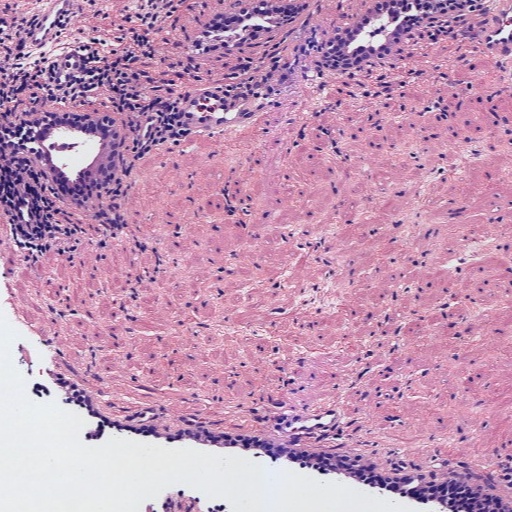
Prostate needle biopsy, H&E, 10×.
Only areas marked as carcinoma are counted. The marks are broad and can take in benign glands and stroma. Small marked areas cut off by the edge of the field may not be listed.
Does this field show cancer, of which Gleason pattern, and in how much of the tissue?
No carcinoma. Benign prostate.